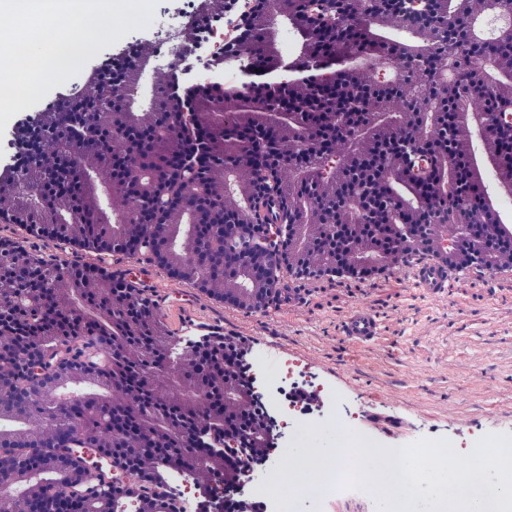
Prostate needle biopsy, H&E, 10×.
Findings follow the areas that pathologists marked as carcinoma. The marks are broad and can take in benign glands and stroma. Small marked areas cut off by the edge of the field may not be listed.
Adenocarcinoma of the prostate, Gleason pattern 4 in about 80% of the tissue.
Cribriform glands are present.